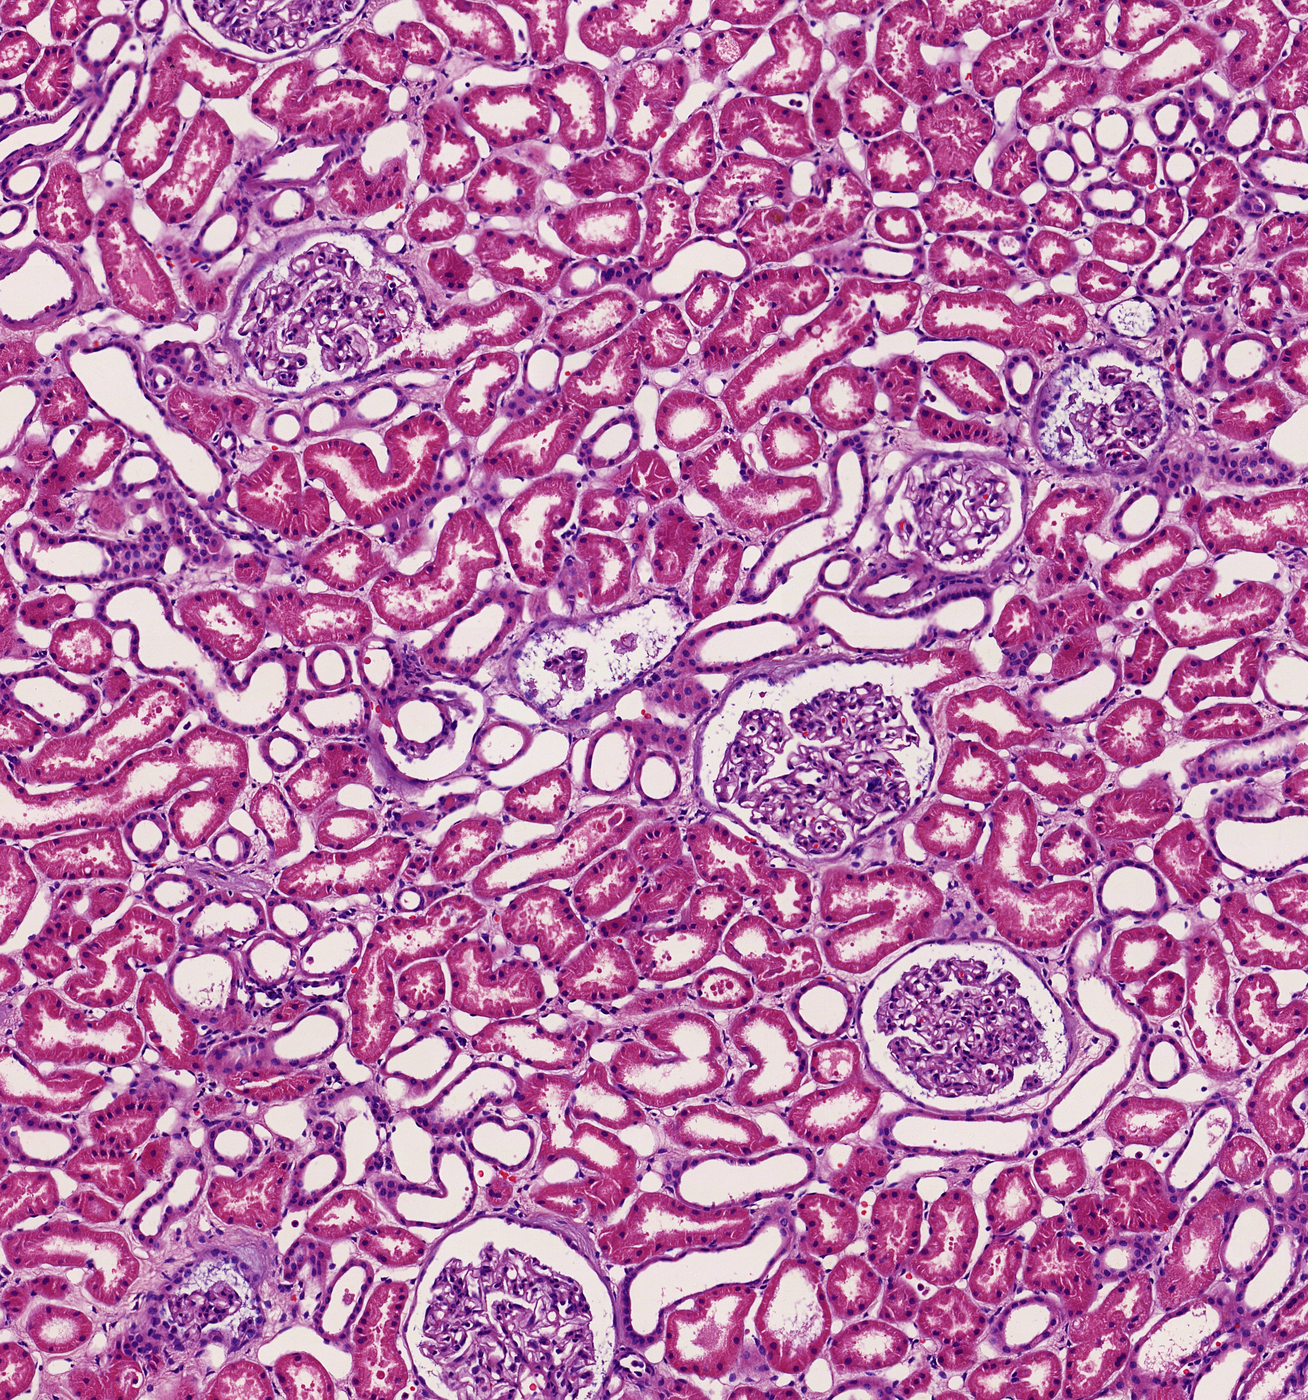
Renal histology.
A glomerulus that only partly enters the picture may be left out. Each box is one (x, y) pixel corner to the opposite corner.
Non-sclerosed glomerulus: (173, 0) to (365, 59) (cut by the edge)
Non-sclerosed glomerulus: (223, 227) to (425, 402)
Non-sclerosed glomerulus: (378, 1204) to (616, 1399) (cut by the edge)
Non-sclerosed glomerulus: (689, 640) to (946, 862)
Non-sclerosed glomerulus: (856, 924) to (1080, 1128)
Non-sclerosed glomerulus: (878, 446) to (1035, 578)
Non-sclerosed glomerulus: (1031, 343) to (1179, 482)
7 glomeruli, none sclerotic.